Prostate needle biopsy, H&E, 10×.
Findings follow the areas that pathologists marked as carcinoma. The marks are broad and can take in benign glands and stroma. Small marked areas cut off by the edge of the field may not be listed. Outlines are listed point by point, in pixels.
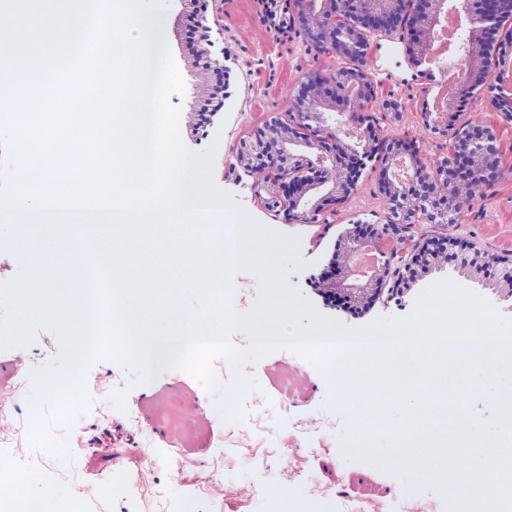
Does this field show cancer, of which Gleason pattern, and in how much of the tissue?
Yes: prostatic adenocarcinoma, Gleason pattern 3.
Pattern 3 in about 55% of the tissue.
Pattern 3:
(511, 0) (259, 0) (267, 47) (286, 49) (302, 26) (326, 49) (359, 45) (354, 66) (313, 74) (292, 111) (236, 139) (241, 179) (277, 183) (293, 215) (353, 207) (380, 165) (383, 206) (347, 216) (326, 248) (325, 310) (368, 315) (395, 290) (413, 229) (487, 210) (500, 194) (508, 146) (470, 118) (470, 106) (482, 100) (511, 125)